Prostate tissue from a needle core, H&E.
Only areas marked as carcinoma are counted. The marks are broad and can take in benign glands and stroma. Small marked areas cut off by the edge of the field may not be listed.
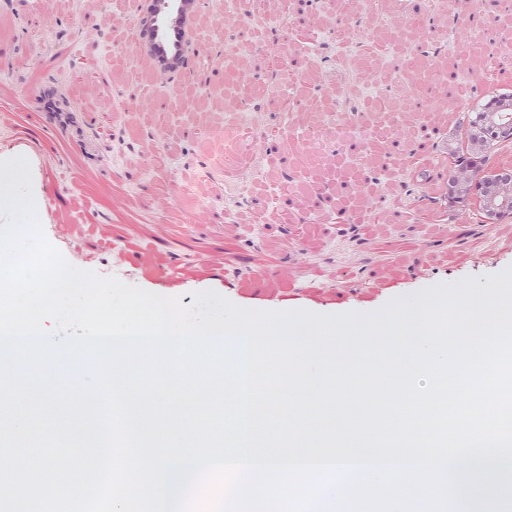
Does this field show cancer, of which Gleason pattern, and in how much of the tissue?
Yes: adenocarcinoma of the prostate, Gleason patterns 4 and 3.
Pattern 4 in under 5% and pattern 3 in under 5% of the tissue.